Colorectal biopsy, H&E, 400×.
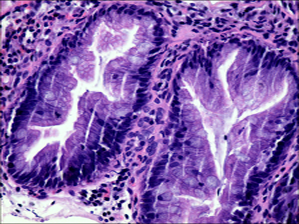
Impression: serrated adenoma.